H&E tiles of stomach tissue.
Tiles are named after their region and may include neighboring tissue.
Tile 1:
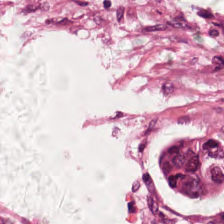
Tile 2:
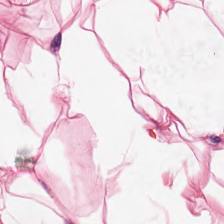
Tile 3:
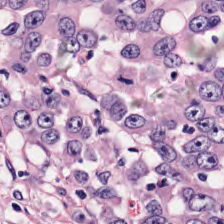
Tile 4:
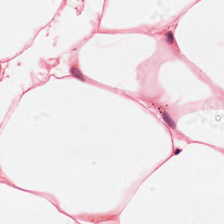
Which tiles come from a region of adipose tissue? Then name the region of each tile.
Tiles 2 and 4.
Tile 1: mucin.
Tile 2: adipose tissue.
Tile 3: tumor epithelium.
Tile 4: adipose tissue.